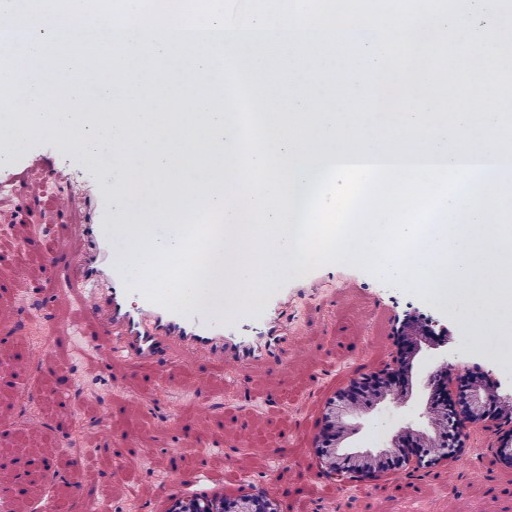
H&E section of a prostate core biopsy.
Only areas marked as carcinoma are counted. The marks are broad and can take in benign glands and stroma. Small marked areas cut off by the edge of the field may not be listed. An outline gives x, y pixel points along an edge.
No carcinoma. Benign prostate.